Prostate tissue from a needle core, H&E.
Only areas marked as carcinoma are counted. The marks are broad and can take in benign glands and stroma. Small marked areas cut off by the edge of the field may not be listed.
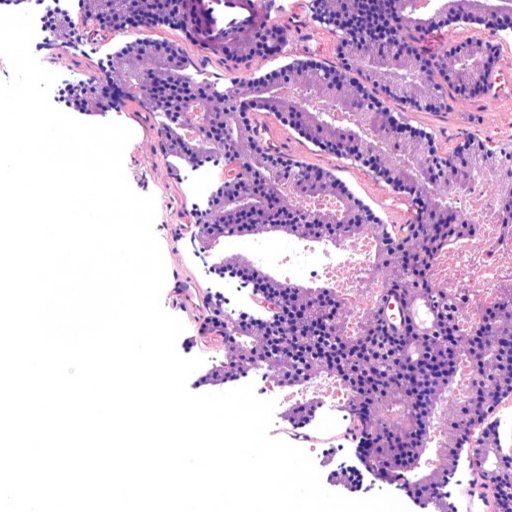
Prostatic adenocarcinoma, Gleason pattern 4 in about 80% of the tissue.
No cribriform glands.